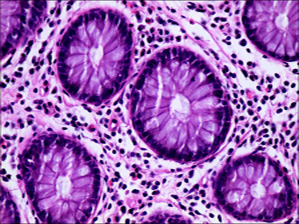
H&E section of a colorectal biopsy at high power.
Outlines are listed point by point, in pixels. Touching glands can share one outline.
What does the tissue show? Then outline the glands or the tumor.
Normal colorectal mucosa.
Glands:
(45, 0) (0, 0) (0, 59) (22, 46) (36, 32) (47, 16)
(0, 186) (0, 223) (19, 223) (19, 215) (15, 204) (8, 192)
(40, 136) (22, 157) (22, 177) (32, 208) (42, 223) (87, 223) (99, 199) (95, 157) (72, 137)
(91, 9) (78, 17) (63, 36) (58, 73) (72, 97) (98, 105) (111, 99) (123, 85) (130, 64) (131, 32) (118, 11)
(168, 48) (147, 63) (132, 89) (132, 121) (159, 157) (185, 163) (219, 147) (231, 110) (204, 61) (190, 51)
(144, 223) (187, 223) (181, 215) (172, 215) (171, 216) (165, 214) (151, 216) (150, 220)
(231, 159) (213, 181) (219, 209) (237, 219) (274, 221) (295, 206) (295, 193) (284, 167) (256, 154)
(246, 0) (242, 21) (251, 42) (274, 58) (297, 60) (298, 0)